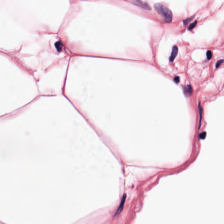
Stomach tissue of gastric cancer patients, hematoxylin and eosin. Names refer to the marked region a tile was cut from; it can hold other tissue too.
Tissue class: adipose tissue.